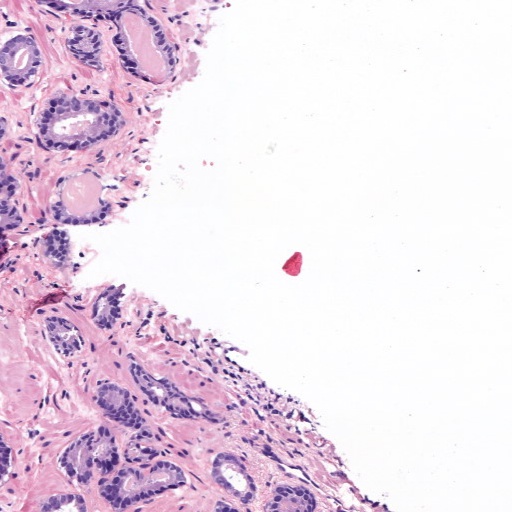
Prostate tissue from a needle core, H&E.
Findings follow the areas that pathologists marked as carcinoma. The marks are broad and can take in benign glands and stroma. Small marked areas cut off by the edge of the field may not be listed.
Adenocarcinoma of the prostate, Gleason pattern 3 in about 10% of the tissue.